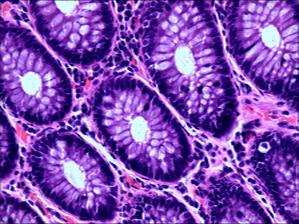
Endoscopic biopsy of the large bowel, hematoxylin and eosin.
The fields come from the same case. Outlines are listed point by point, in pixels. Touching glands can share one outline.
Crypts in the picture above:
(0, 25) (0, 99) (36, 124) (62, 118) (71, 106) (71, 87) (63, 70) (32, 34) (18, 25)
(0, 107) (0, 180) (10, 173) (18, 160) (18, 150) (13, 136) (14, 129) (10, 124) (6, 114)
(0, 193) (0, 223) (42, 223) (39, 216) (25, 202) (11, 197) (4, 191)
(37, 140) (27, 161) (44, 195) (81, 219) (113, 218) (119, 208) (116, 184) (99, 154) (65, 132) (54, 131)
(30, 0) (38, 31) (69, 62) (90, 64) (107, 55) (115, 30) (108, 0)
(103, 81) (95, 93) (94, 120) (111, 149) (147, 177) (177, 179) (190, 150) (174, 115) (138, 80) (119, 75)
(125, 222) (195, 223) (184, 205) (174, 197) (154, 194) (134, 197) (129, 218)
(152, 0) (143, 34) (143, 56) (152, 78) (187, 120) (204, 130) (229, 132) (237, 101) (208, 5) (203, 0)
(208, 196) (212, 223) (270, 223) (258, 203) (238, 184) (223, 180) (221, 186)
(226, 0) (237, 62) (259, 88) (298, 110) (298, 0)
(265, 132) (251, 147) (251, 162) (288, 223) (298, 223) (298, 140) (280, 131)
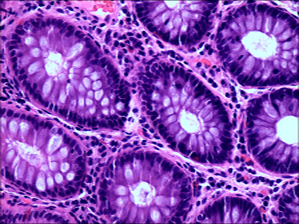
Crypts in the picture above:
(0, 105) (0, 174) (39, 195) (78, 190) (84, 159) (75, 140) (48, 120)
(16, 28) (10, 45) (13, 67) (30, 93) (70, 121) (122, 126) (128, 112) (127, 87) (111, 60) (86, 34) (51, 16)
(104, 168) (99, 199) (109, 223) (181, 222) (190, 184) (170, 160) (155, 152) (136, 151) (119, 155)
(134, 0) (140, 21) (172, 44) (191, 45) (214, 25) (217, 0)
(148, 66) (143, 104) (169, 146) (196, 162) (223, 162) (232, 147) (231, 125) (219, 98) (184, 69)
(196, 223) (261, 223) (259, 212) (252, 203) (238, 197) (223, 197) (207, 207) (198, 216)
(224, 18) (217, 46) (225, 67) (238, 81) (251, 86) (298, 84) (298, 23) (290, 15) (252, 3)
(250, 99) (246, 128) (254, 159) (267, 170) (298, 173) (298, 89) (277, 89)
Findings: benign colorectal glands without dysplasia.